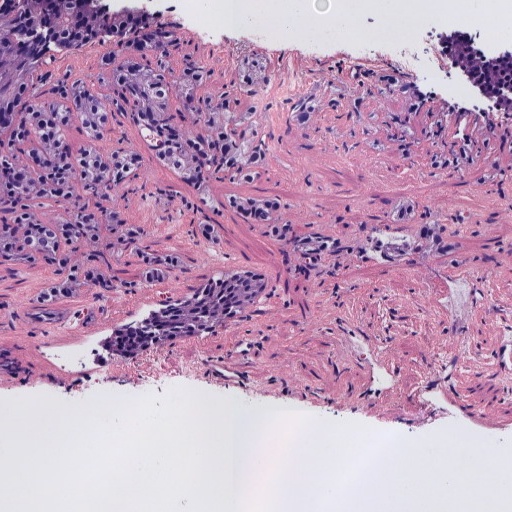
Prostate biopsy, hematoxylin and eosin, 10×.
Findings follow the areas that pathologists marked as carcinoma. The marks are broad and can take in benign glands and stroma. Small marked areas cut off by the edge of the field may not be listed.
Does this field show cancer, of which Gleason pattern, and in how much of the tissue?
Yes: adenocarcinoma of the prostate, Gleason pattern 5.
Pattern 5 in about 50% of the tissue.